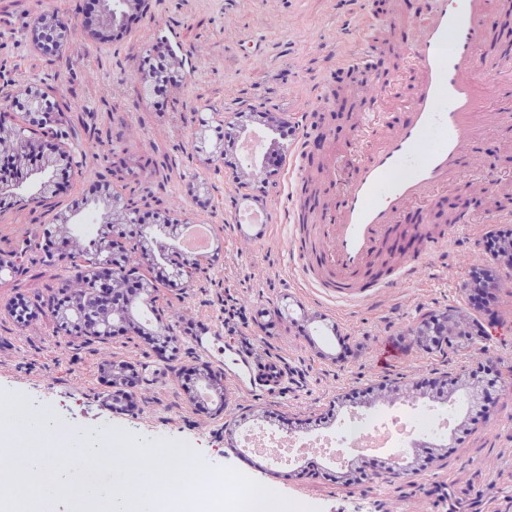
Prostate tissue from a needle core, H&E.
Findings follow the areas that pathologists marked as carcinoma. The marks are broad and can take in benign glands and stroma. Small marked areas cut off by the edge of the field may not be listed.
Prostatic adenocarcinoma, Gleason pattern 4 in about 20% and pattern 3 in about 15% of the tissue.
Cribriform pattern: absent.